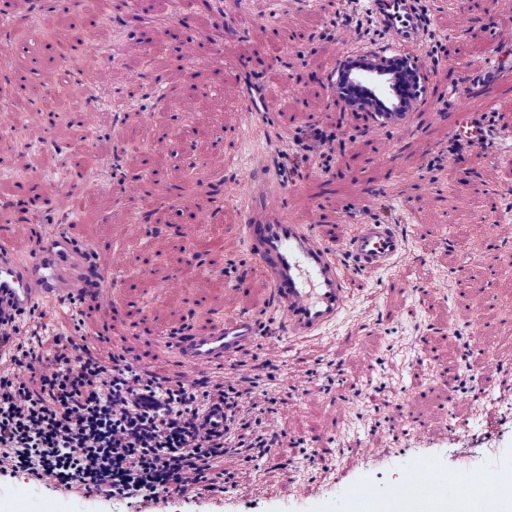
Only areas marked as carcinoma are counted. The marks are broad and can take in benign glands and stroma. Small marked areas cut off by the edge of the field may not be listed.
H&E section of a prostate core biopsy.
Benign prostatic tissue; no carcinoma.